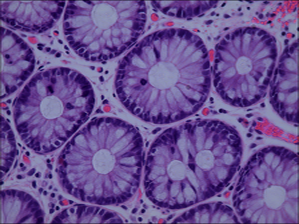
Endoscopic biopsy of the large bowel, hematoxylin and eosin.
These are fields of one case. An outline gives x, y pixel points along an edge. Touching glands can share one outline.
Glands in the picture above:
0,19 25,30 43,31 59,17 64,0 0,0
0,27 0,97 4,97 28,77 34,59 23,40 10,30
0,115 0,177 1,177 10,167 15,155 15,141 12,134 12,131 10,129 8,123
0,191 0,223 43,223 43,212 31,196 18,190
75,70 59,67 40,72 19,94 14,111 15,126 27,144 37,151 48,152 60,146 92,109 92,87
51,222 51,223 122,223 120,218 115,213 99,210 97,207 91,206 77,206 74,208 63,210
96,118 63,148 59,175 68,192 85,201 122,202 139,183 141,136 127,122
67,1 64,31 70,46 86,59 105,60 116,56 143,28 143,0
185,29 161,29 146,36 119,66 118,96 131,112 145,120 176,121 197,110 207,95 210,74 206,49 196,35
233,128 220,121 194,121 165,130 147,157 144,183 150,200 181,208 219,191 240,158 241,145
152,0 154,4 164,13 172,14 180,17 189,17 203,13 213,6 217,0
239,223 236,220 234,213 229,207 216,203 207,203 197,205 195,207 191,208 188,212 177,217 172,222 172,223
256,27 235,30 220,42 216,52 214,85 233,105 245,106 258,100 274,66 275,40
264,148 252,156 233,194 236,210 243,223 298,223 298,156 283,147
284,49 275,70 270,102 280,115 298,122 298,43
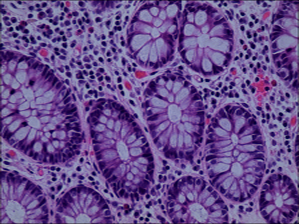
Glands in the picture above:
0,51 0,136 45,163 77,154 84,136 70,90 47,65
0,171 0,223 47,223 47,205 40,187 24,177
58,202 57,223 111,223 108,206 102,196 82,184 69,190
91,100 87,120 99,167 118,196 136,200 153,181 144,135 121,105 104,98
180,0 150,0 139,8 127,29 127,46 132,58 155,68 172,59
166,71 149,83 143,93 147,123 155,144 166,157 191,161 193,147 200,143 203,132 201,97 183,77
170,185 167,211 173,223 227,223 227,207 204,181 183,176
184,10 178,51 182,61 203,74 217,73 231,57 232,31 213,7 206,4
226,106 206,131 206,165 213,184 228,198 242,201 262,176 262,141 256,122 241,105
272,175 263,186 259,199 261,214 266,223 289,223 298,209 298,195 287,176
280,0 270,34 277,74 298,87 298,0
Findings: bland colorectal crypts without dysplasia.